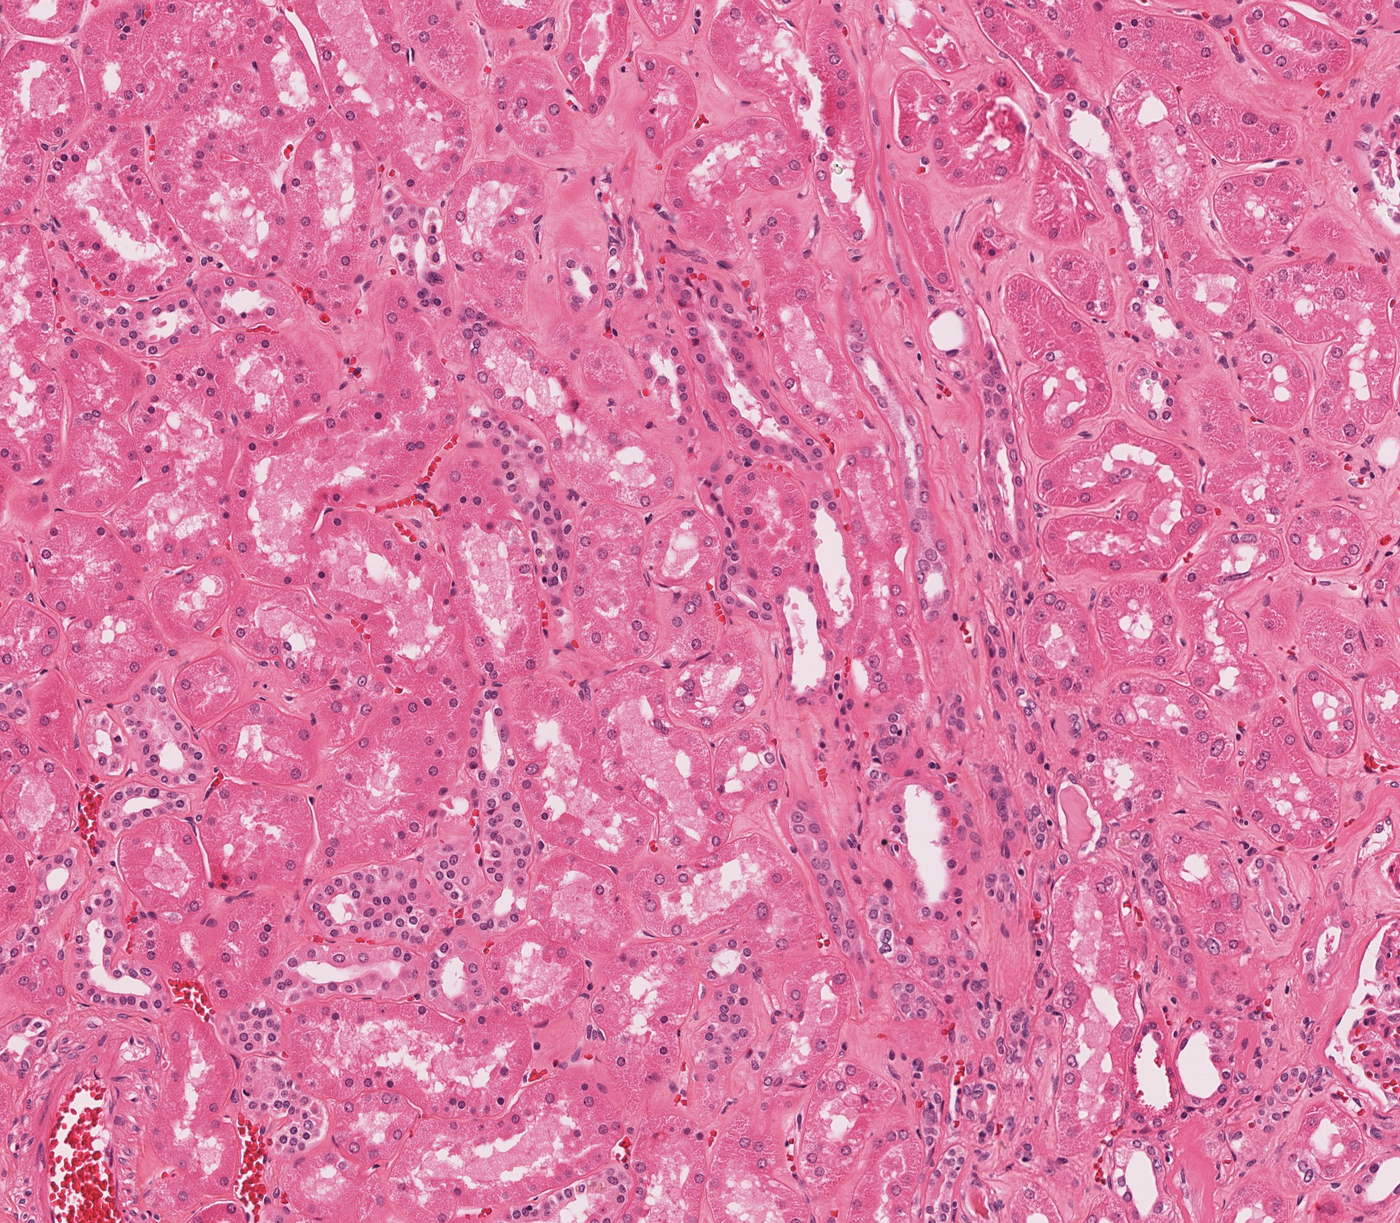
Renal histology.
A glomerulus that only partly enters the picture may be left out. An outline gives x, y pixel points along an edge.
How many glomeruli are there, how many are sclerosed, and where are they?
2 glomeruli, none sclerosed.
Normal:
- 1399,913 1369,936 1346,982 1330,1032 1330,1040 1346,1088 1399,1116 (cut by the edge)
- 1399,89 1361,111 1346,136 1337,175 1339,194 1361,231 1391,242 1399,239 (cut by the edge)